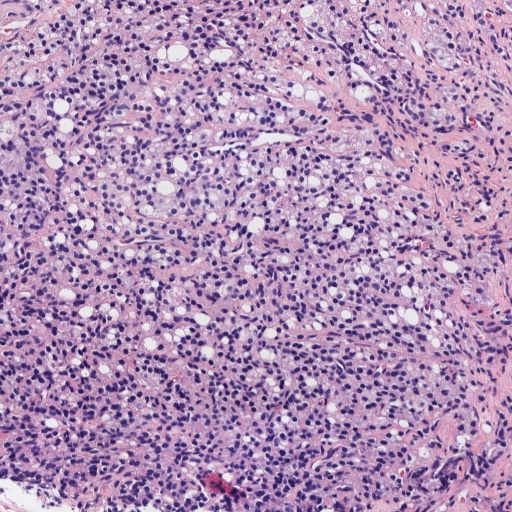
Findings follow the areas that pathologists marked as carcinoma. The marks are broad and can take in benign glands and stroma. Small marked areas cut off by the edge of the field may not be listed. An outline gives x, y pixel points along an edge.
Prostate needle biopsy, H&E, 10×.
Adenocarcinoma, Gleason pattern 4 in nearly all of the tissue.
Pattern 4:
0,0 0,466 210,510 511,511 511,0